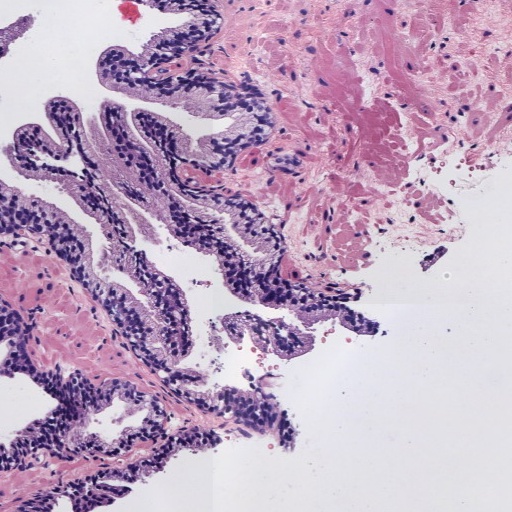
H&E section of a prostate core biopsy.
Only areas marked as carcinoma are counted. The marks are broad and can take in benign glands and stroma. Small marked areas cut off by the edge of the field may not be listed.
Benign prostatic tissue; no carcinoma.